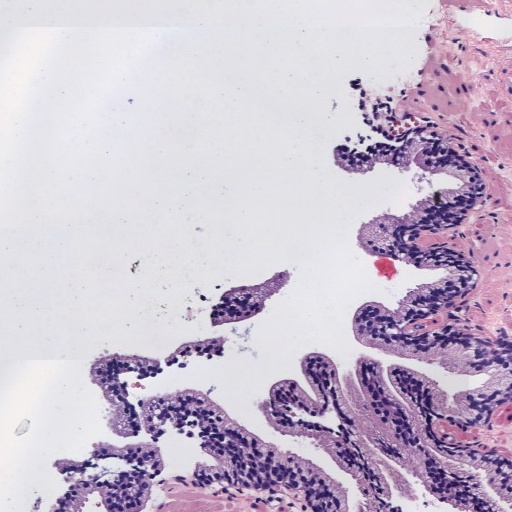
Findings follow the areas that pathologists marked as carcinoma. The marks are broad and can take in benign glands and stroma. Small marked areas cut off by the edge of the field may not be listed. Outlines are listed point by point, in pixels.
H&E section of a prostate core biopsy.
No carcinoma. Benign prostate.